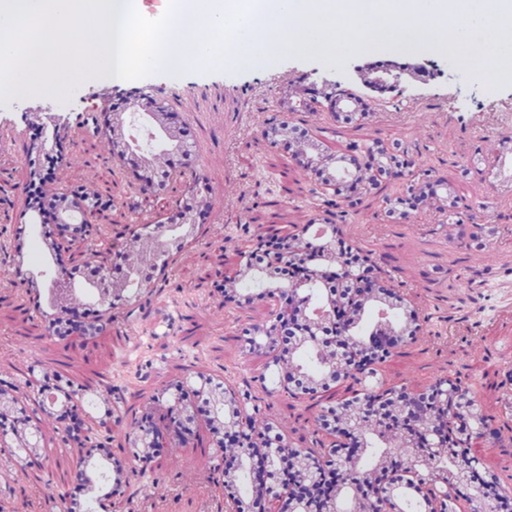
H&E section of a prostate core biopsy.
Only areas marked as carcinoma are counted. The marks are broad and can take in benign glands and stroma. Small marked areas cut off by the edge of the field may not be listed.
Prostatic adenocarcinoma, Gleason pattern 4 in about 75% of the tissue.